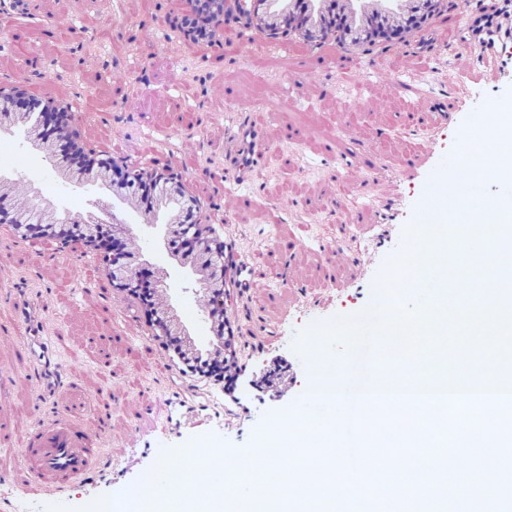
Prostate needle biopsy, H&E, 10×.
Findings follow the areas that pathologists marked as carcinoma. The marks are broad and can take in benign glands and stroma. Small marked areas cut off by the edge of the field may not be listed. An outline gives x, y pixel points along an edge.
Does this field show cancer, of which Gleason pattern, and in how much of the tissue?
Benign prostatic tissue; no carcinoma.